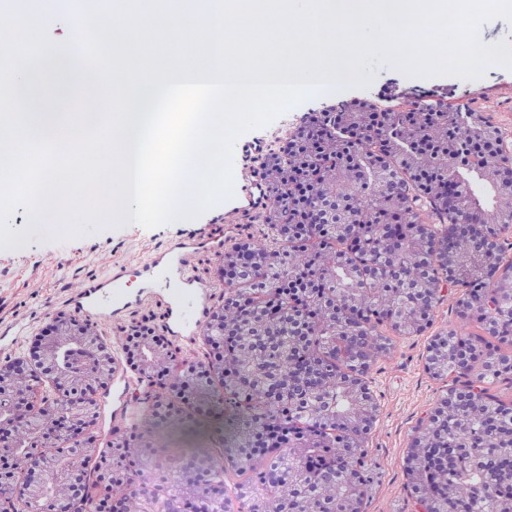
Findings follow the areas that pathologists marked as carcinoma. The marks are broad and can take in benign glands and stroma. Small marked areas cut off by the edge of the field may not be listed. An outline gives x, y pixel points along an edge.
H&E section of a prostate core biopsy.
Adenocarcinoma of the prostate, Gleason pattern 4 in nearly all of the tissue.
Pattern 4:
(511, 98) (281, 123) (239, 204) (174, 228) (192, 325) (150, 298) (32, 317) (1, 356) (0, 511) (511, 511)